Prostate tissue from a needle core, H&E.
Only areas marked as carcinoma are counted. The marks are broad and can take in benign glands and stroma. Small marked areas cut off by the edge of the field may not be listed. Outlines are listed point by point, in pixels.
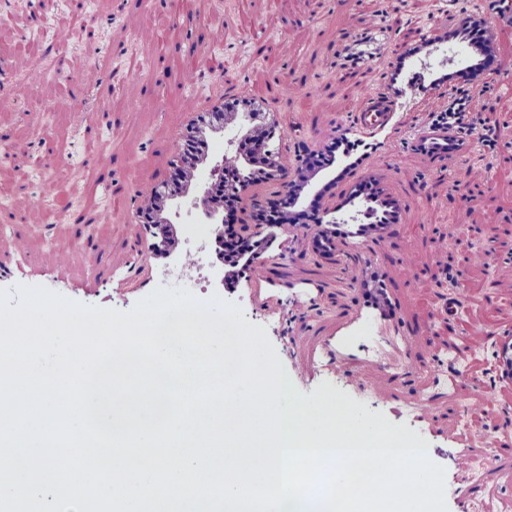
No carcinoma. Benign prostate.